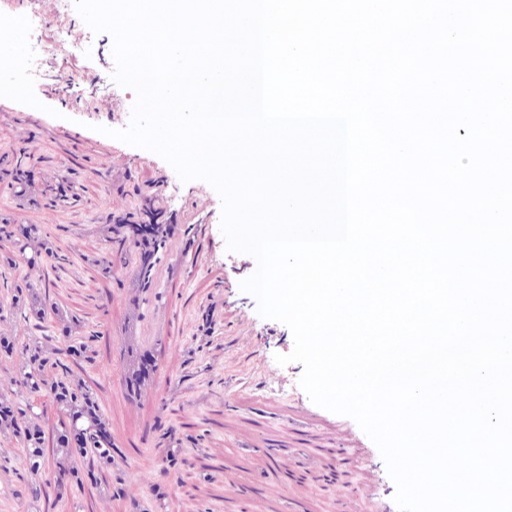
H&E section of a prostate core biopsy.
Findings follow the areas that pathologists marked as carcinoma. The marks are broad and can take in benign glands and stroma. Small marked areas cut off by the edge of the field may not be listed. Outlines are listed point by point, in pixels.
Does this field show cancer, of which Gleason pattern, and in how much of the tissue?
Yes: adenocarcinoma of the prostate, Gleason pattern 5.
Pattern 5 in about 85% of the tissue.
Pattern 5:
0,158 0,511 387,511 271,366 201,231 74,160